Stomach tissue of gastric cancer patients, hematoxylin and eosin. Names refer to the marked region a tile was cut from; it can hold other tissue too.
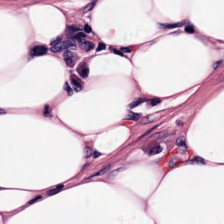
Adipose tissue.
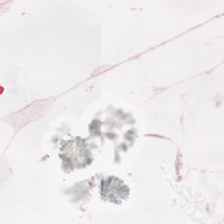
Adipose tissue.
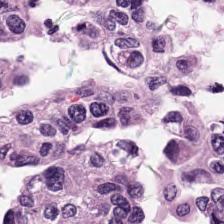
Tumor epithelium.
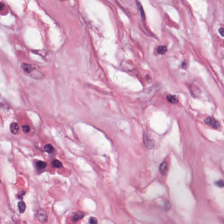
Stroma.